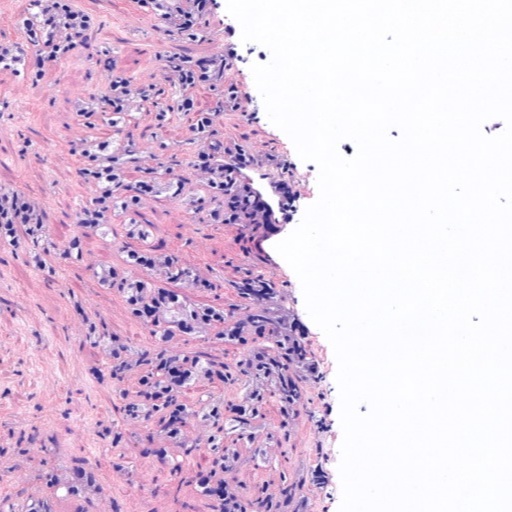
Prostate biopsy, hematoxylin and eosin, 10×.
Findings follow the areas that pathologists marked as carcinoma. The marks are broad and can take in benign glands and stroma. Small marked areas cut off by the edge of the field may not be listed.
Diagnosis: adenocarcinoma
Gleason pattern 5: about 5% of the tissue